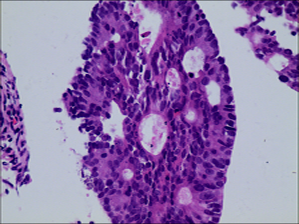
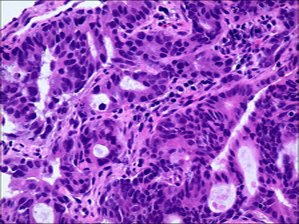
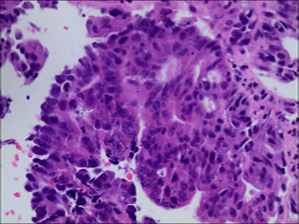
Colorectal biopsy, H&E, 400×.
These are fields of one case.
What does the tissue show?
Adenocarcinoma.